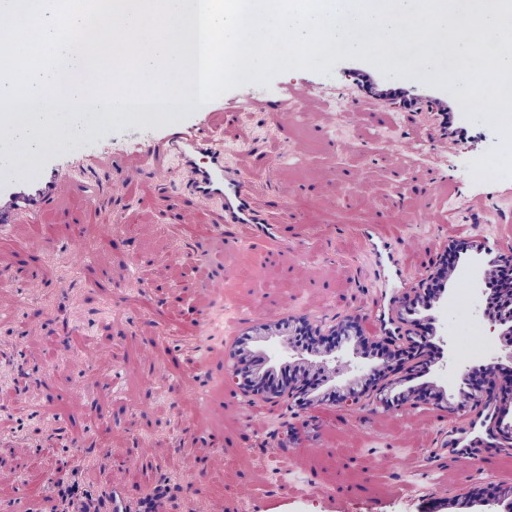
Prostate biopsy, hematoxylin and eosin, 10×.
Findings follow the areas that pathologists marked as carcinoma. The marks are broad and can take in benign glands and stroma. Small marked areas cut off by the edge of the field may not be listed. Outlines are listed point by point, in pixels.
No carcinoma. Benign prostate.